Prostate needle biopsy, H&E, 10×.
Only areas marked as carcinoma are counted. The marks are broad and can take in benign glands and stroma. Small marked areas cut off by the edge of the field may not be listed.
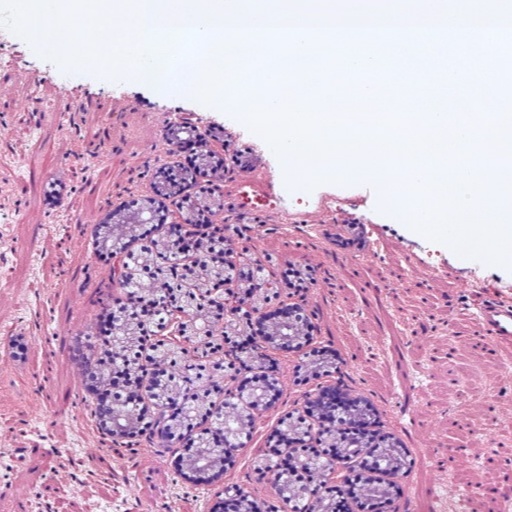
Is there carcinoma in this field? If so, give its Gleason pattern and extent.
Yes: adenocarcinoma of the prostate, Gleason patterns 4 and 3.
Pattern 4 in about 10% and pattern 3 in under 5% of the tissue.
No cribriform glands.